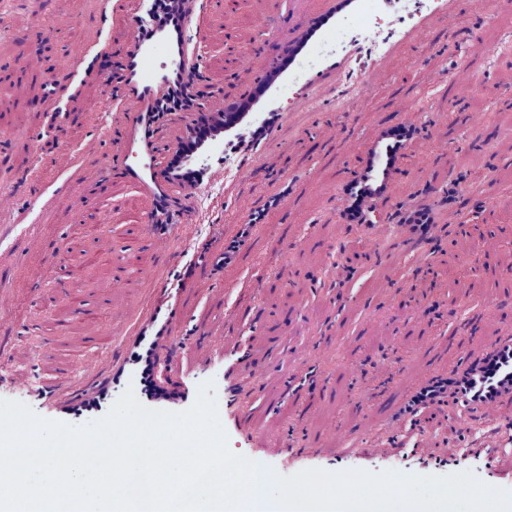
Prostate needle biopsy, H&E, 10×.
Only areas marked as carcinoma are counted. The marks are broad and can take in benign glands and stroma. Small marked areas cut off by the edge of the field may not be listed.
Benign prostatic tissue; no carcinoma.